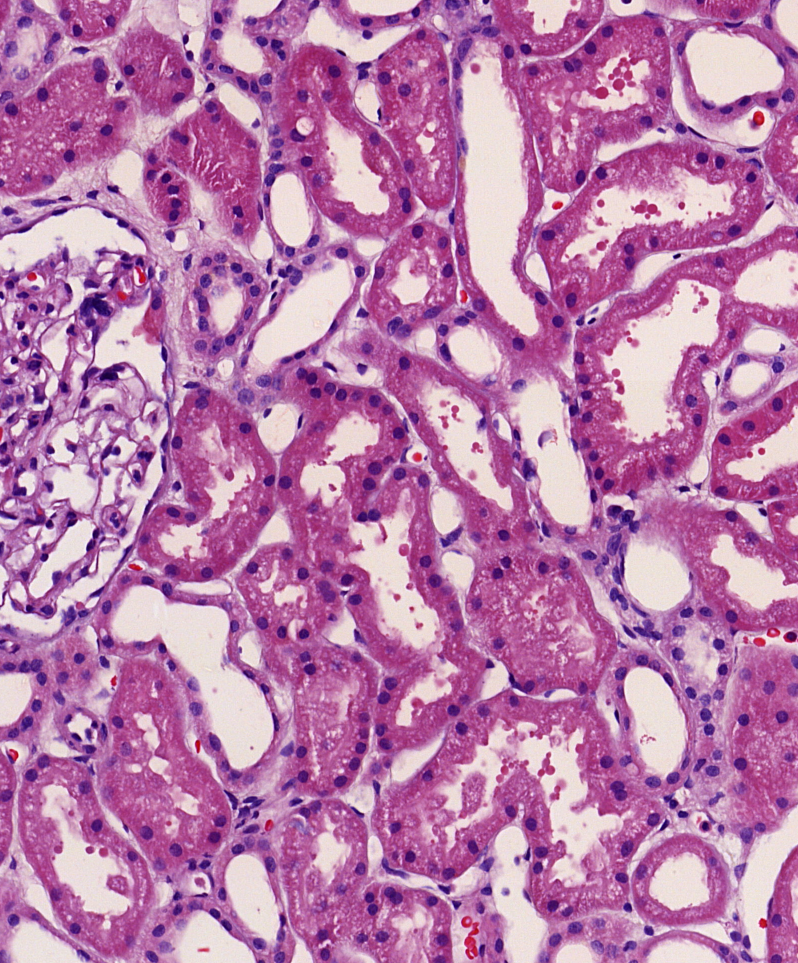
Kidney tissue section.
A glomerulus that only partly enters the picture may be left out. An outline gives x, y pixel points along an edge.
Non-sclerosed glomerulus: 95,181 0,193 0,642 39,649 103,611 145,548 189,405 181,261 145,197 (cut by the edge)
One non-sclerosed glomerulus.